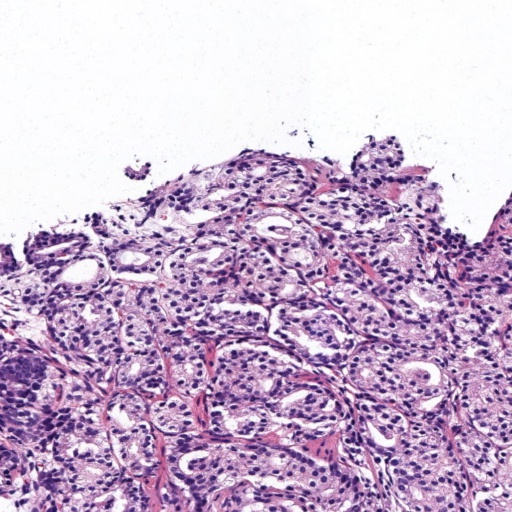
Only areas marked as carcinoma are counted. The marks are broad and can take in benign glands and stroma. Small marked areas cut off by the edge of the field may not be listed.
Prostate tissue from a needle core, H&E.
Diagnosis: prostatic adenocarcinoma
Gleason pattern 4: about 80% of the tissue
No cribriform glands.